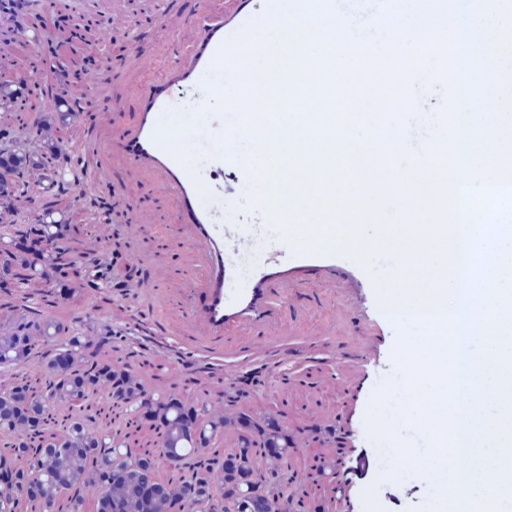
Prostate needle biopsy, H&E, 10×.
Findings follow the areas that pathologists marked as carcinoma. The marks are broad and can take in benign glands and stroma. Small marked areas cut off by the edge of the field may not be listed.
Diagnosis: adenocarcinoma of the prostate
Gleason pattern 4: about 20% of the tissue
Cribriform pattern: absent.